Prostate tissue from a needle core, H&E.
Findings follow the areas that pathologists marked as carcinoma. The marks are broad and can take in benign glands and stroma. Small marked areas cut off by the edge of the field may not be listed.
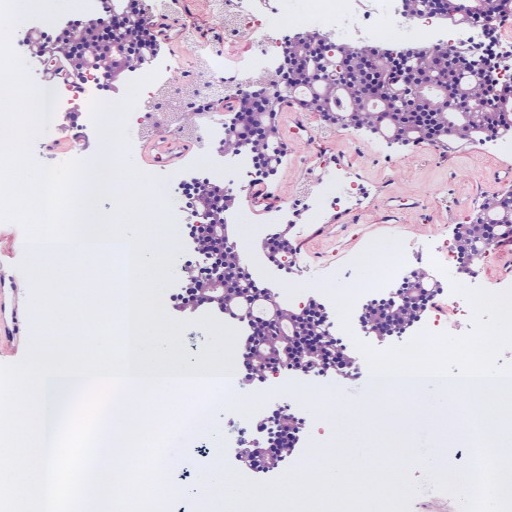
Prostatic adenocarcinoma, Gleason pattern 4 in about 70% of the tissue.
There is a cribriform component.